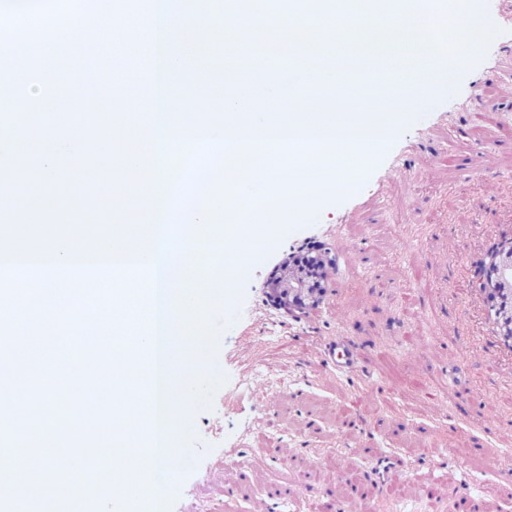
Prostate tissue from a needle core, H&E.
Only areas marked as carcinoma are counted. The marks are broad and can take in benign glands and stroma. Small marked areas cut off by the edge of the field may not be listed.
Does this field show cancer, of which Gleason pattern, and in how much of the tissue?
Benign prostatic tissue; no carcinoma.